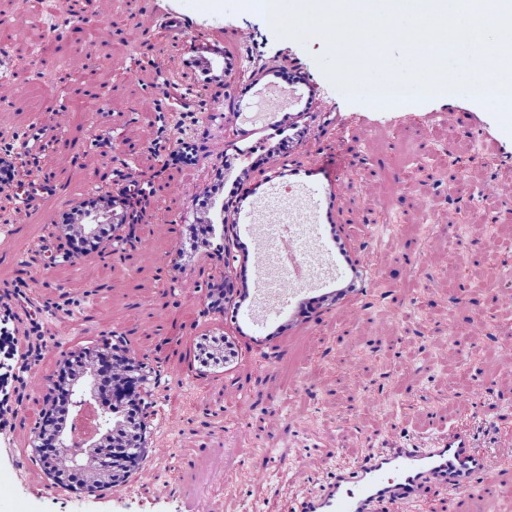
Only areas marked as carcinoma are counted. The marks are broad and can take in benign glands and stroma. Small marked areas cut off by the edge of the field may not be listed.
H&E section of a prostate core biopsy.
No carcinoma. Benign prostate.